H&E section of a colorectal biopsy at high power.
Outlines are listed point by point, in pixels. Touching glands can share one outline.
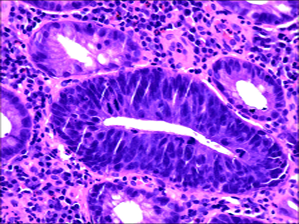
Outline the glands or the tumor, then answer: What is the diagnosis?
Tumor epithelium:
0,87 0,155 25,147 31,123 24,105 11,91
27,0 27,2 45,9 72,9 84,6 89,2 89,0
32,54 37,65 50,76 68,76 130,66 138,59 139,51 136,43 118,30 97,29 88,23 54,21 38,31 37,49
52,105 51,122 93,170 140,166 184,186 239,192 275,185 286,161 202,84 166,80 159,68 82,82
87,197 97,223 174,223 178,217 174,212 167,217 162,214 167,198 109,182 94,185
209,223 261,223 248,218 240,218 230,215 219,215 217,218 214,218
213,64 211,78 234,106 252,117 268,120 277,115 278,107 284,106 280,86 256,65 232,57 223,57
217,0 234,13 269,24 282,23 298,13 296,0
Adenocarcinoma.